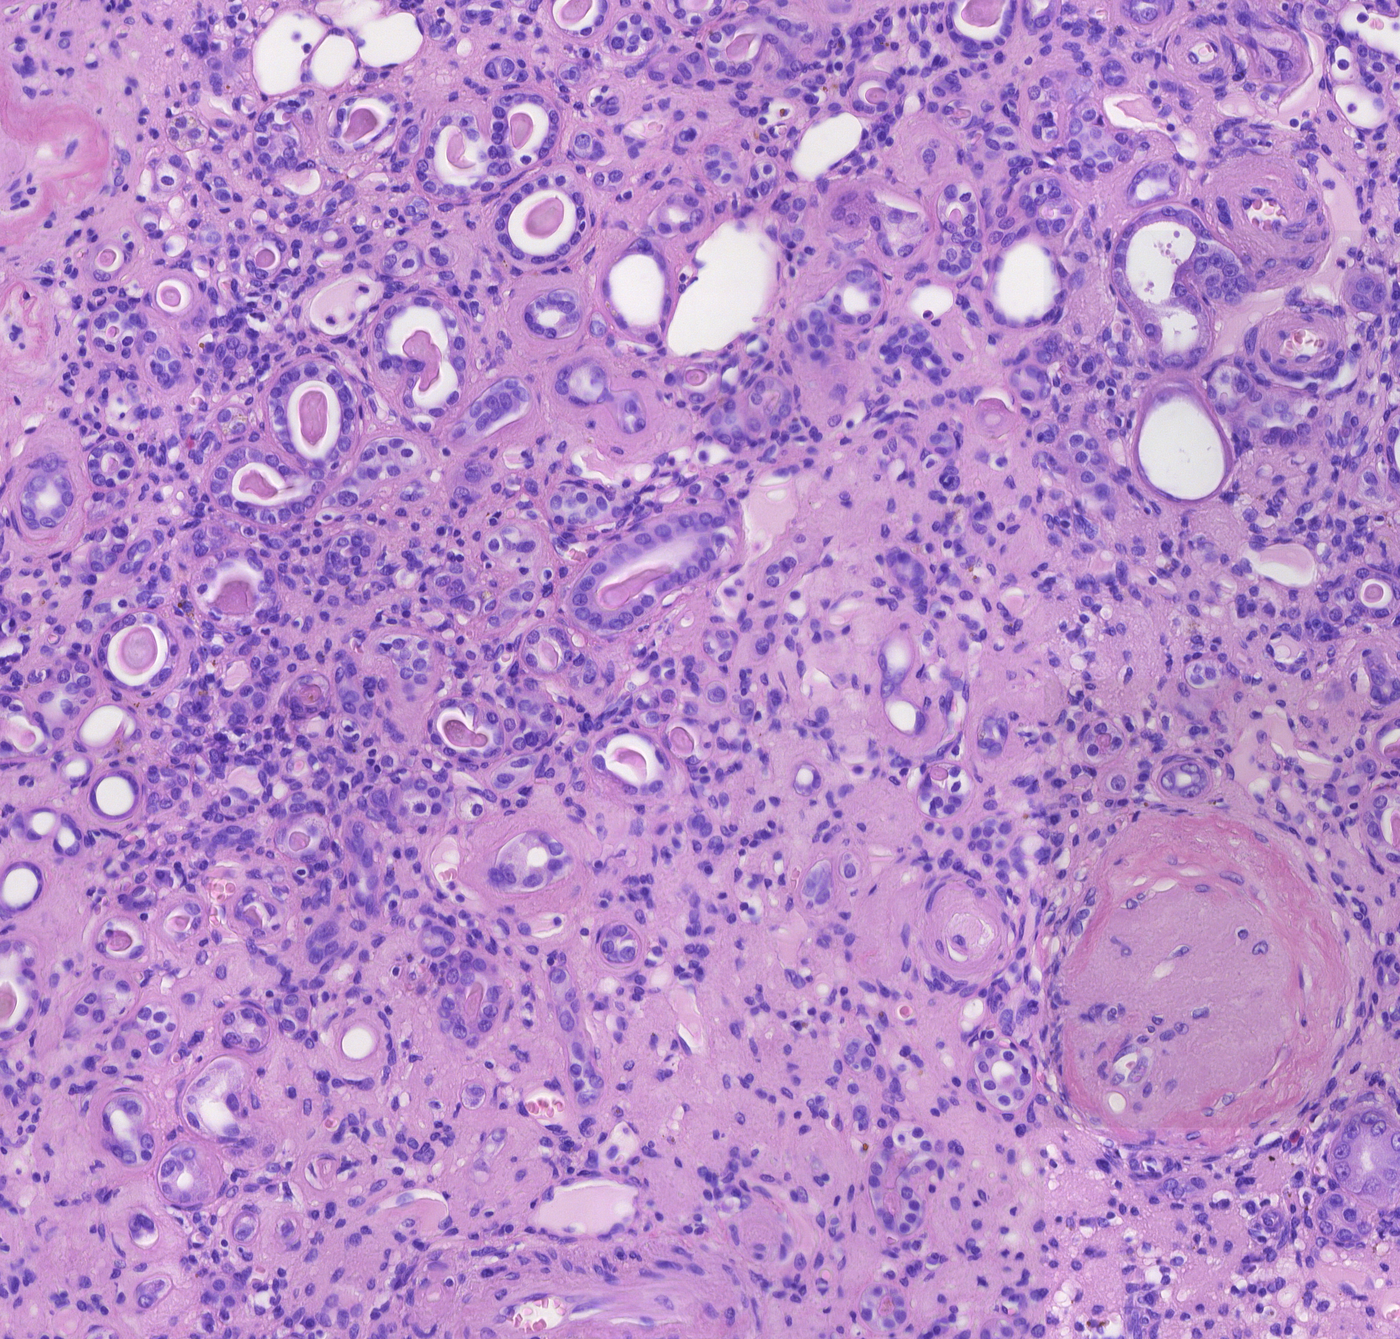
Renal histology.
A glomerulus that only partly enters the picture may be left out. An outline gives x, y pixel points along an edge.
Sclerotic glomerulus: 1179,817 1131,833 1081,910 1045,1041 1059,1089 1085,1128 1167,1162 1219,1155 1299,1114 1328,1072 1361,988 1352,940 1316,888 1254,838
One sclerotic glomerulus.